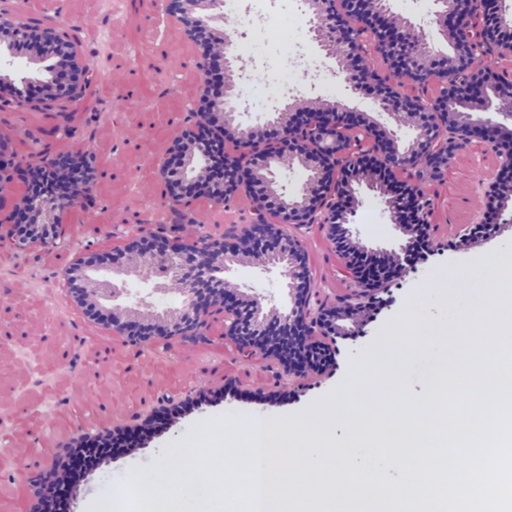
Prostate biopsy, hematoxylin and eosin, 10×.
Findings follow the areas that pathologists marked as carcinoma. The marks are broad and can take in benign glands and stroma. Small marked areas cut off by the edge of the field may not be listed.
Benign prostatic tissue; no carcinoma.